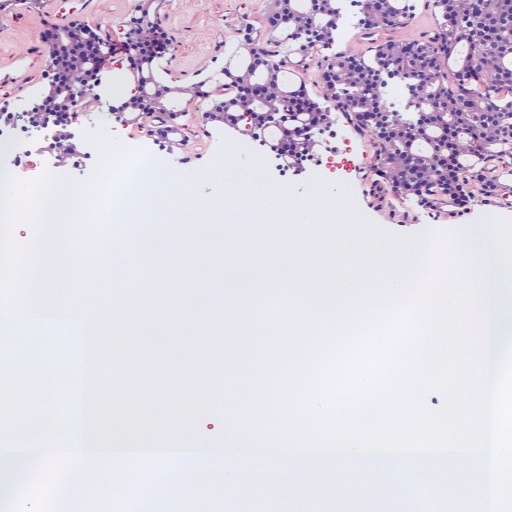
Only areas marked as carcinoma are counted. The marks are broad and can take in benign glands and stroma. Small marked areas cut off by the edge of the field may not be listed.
H&E section of a prostate core biopsy.
Diagnosis: prostatic adenocarcinoma
Gleason pattern 4: nearly all of the tissue
There is a cribriform component.